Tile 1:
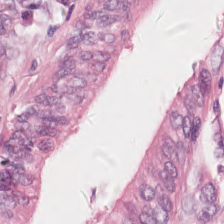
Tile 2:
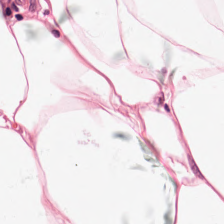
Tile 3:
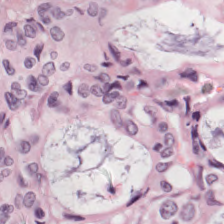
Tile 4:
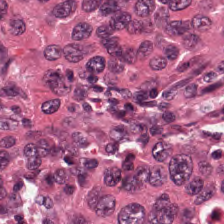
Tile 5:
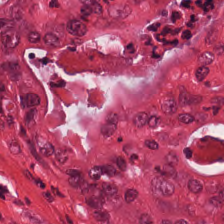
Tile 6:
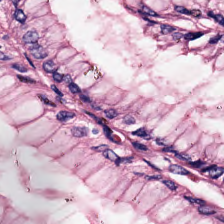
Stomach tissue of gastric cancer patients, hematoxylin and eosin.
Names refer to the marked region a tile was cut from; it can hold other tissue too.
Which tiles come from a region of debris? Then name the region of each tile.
None of them.
Tile 1: tumor epithelium.
Tile 2: adipose tissue.
Tile 3: tumor epithelium.
Tile 4: tumor epithelium.
Tile 5: tumor epithelium.
Tile 6: normal gastric mucosa.